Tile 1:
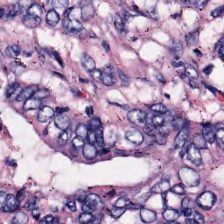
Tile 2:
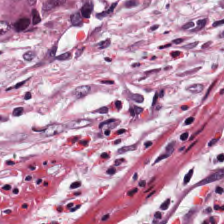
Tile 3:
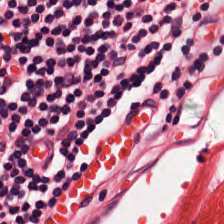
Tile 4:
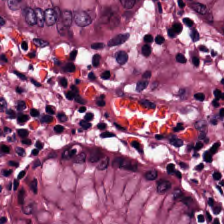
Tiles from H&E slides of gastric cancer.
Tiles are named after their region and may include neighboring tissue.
Tile 1: tumor epithelium.
Tile 2: stroma.
Tile 3: lymphocyte aggregate.
Tile 4: normal gastric mucosa.